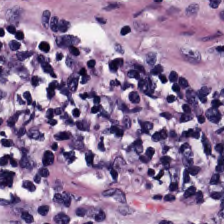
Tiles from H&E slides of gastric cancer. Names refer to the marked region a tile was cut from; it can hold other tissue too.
Tissue type: lymphocyte aggregate.
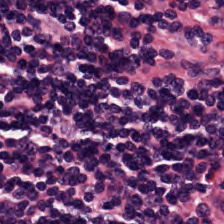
Tissue type: lymphocyte aggregate.
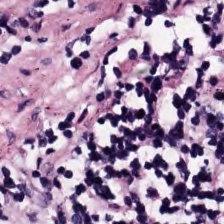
Tissue type: lymphocyte aggregate.
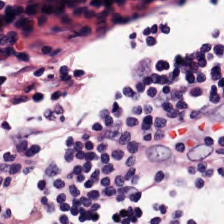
Tissue type: lymphocyte aggregate.